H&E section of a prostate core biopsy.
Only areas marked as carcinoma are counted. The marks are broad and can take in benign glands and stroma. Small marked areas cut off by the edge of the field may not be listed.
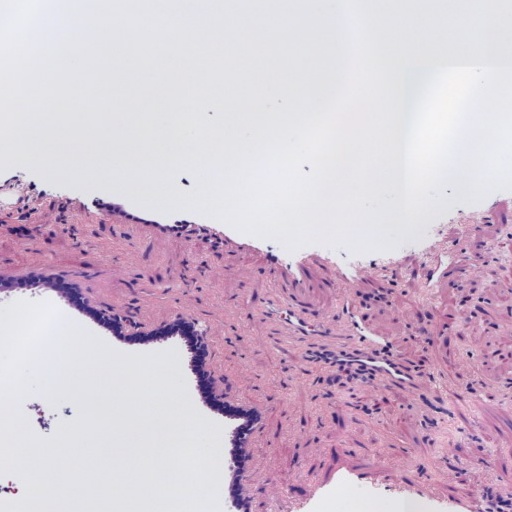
No carcinoma. Benign prostate.